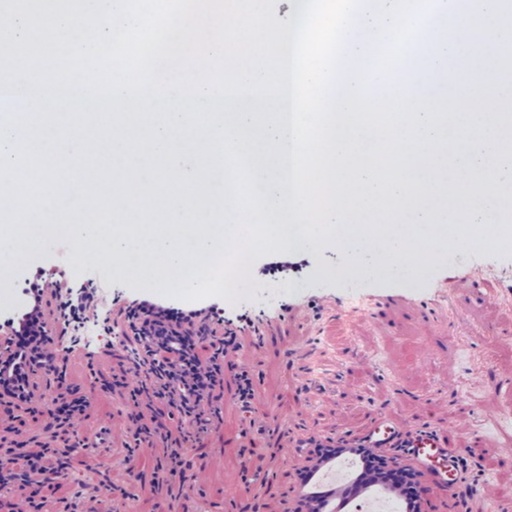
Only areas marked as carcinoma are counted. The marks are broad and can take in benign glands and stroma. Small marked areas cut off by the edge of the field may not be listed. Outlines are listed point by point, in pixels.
Prostate tissue from a needle core, H&E.
Benign prostatic tissue; no carcinoma.